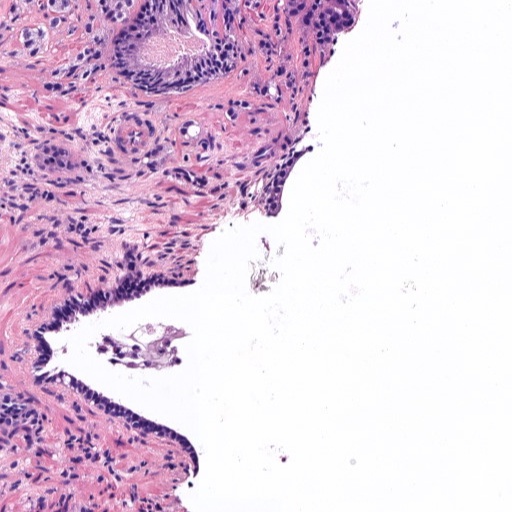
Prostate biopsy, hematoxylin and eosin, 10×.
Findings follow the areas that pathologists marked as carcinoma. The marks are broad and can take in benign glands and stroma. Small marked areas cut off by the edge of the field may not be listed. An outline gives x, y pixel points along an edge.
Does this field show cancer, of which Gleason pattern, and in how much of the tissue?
Yes: prostatic adenocarcinoma, Gleason patterns 4 and 5.
Pattern 4 in about 10% and pattern 5 in under 5% of the tissue.
No cribriform glands.
Pattern 4:
(0, 41) (19, 42) (26, 60) (44, 61) (45, 93) (80, 95) (102, 72) (110, 30) (132, 15) (140, 0) (0, 0)
Pattern 5:
(208, 0) (210, 5) (208, 12) (208, 24) (210, 30) (213, 31) (215, 29) (220, 4) (223, 31) (228, 34) (235, 22) (235, 15) (233, 10) (236, 5) (236, 0) (222, 0) (222, 3) (219, 0)